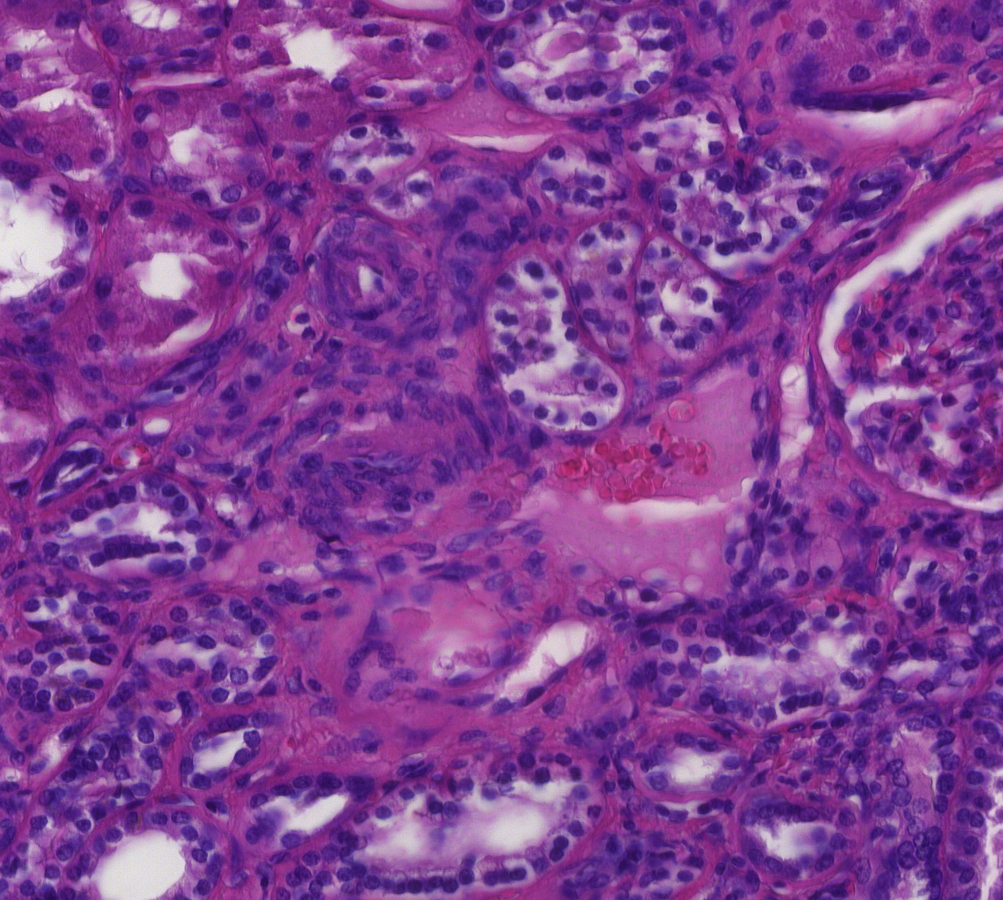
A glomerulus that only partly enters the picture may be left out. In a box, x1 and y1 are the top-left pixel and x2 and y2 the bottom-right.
Kidney tissue, H&E stain.
One normal glomerulus.
Normal:
- x1=803 y1=169 x2=1002 y2=498 (cut by the edge)